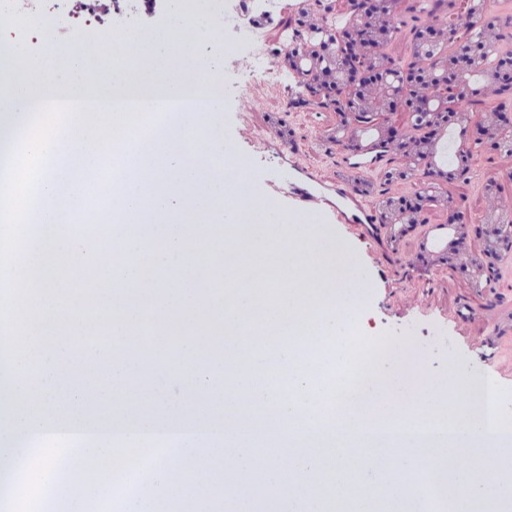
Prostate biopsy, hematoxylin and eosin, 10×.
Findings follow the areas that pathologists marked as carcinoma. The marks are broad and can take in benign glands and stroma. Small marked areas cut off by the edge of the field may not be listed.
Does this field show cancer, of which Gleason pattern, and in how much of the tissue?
Yes: prostatic adenocarcinoma, Gleason pattern 4.
Pattern 4 in about 80% of the tissue.